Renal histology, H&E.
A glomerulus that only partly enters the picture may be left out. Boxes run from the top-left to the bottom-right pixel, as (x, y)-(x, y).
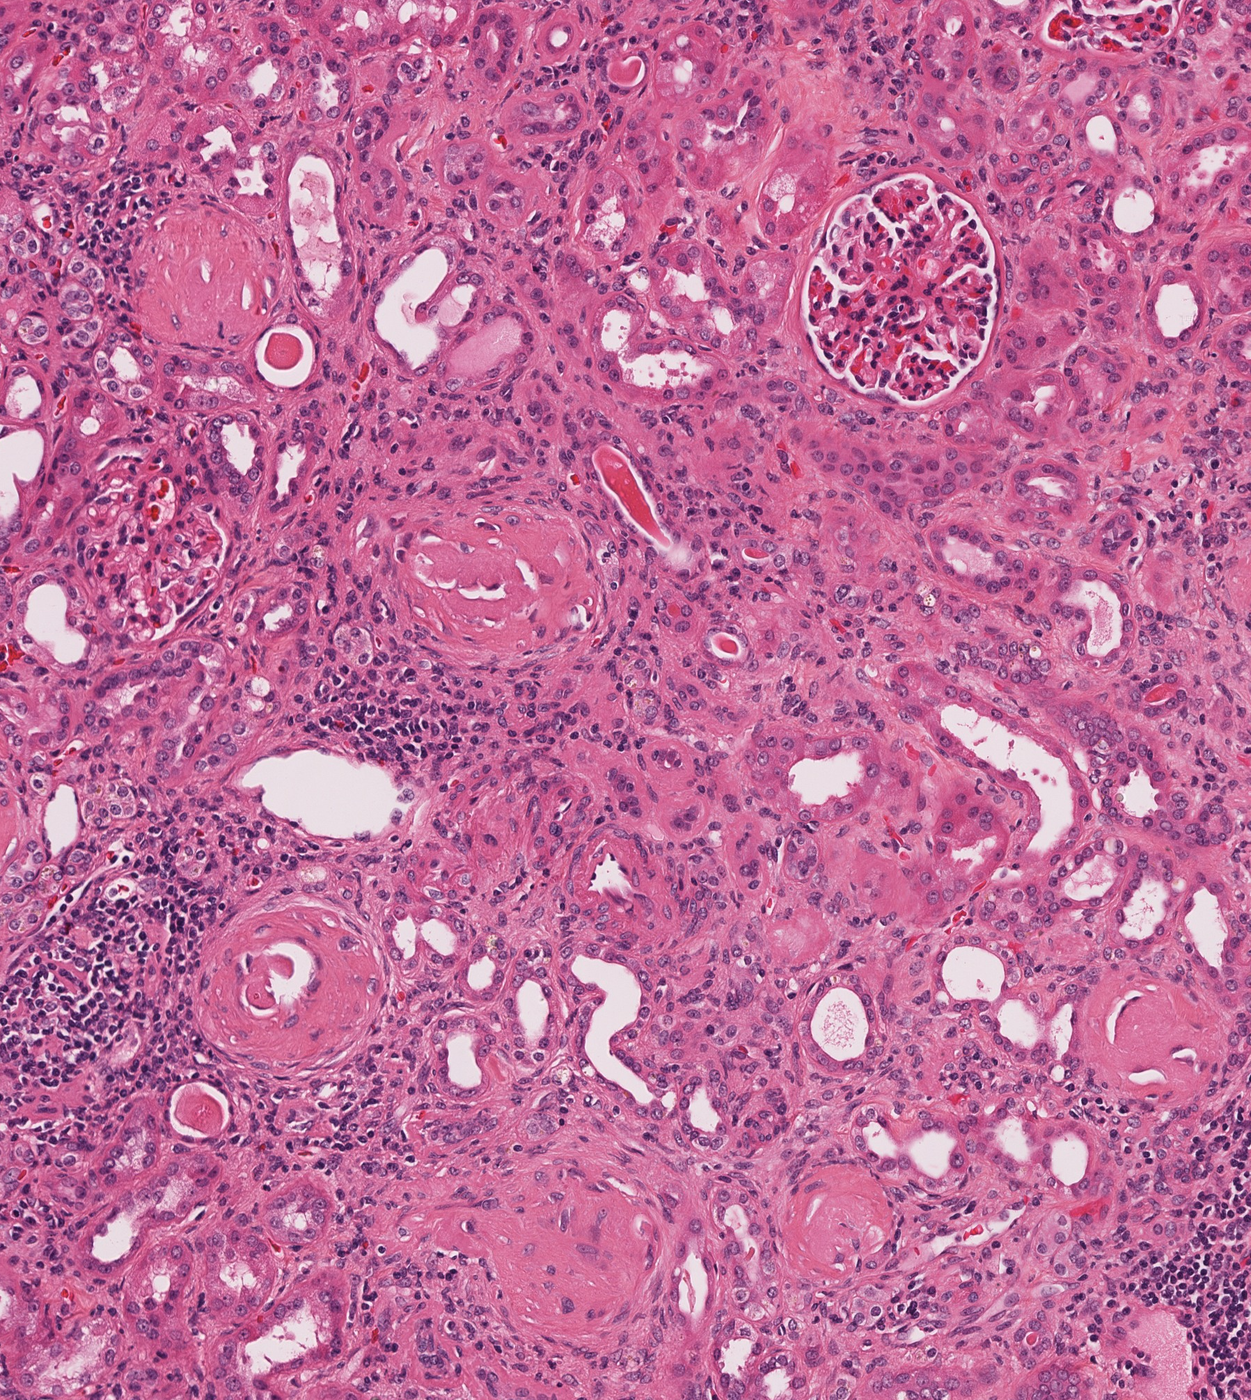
9 glomeruli: 3 non-sclerosed and 6 sclerotic, so 67% are sclerotic.
Sclerotic:
- (131, 213)-(279, 357)
- (186, 908)-(397, 1073)
- (398, 507)-(592, 657)
- (440, 1162)-(666, 1333)
- (778, 1170)-(910, 1284)
- (1061, 963)-(1233, 1104)
Non-sclerosed:
- (64, 471)-(240, 628)
- (784, 168)-(1016, 419)
- (1038, 0)-(1197, 71) (cut by the edge)